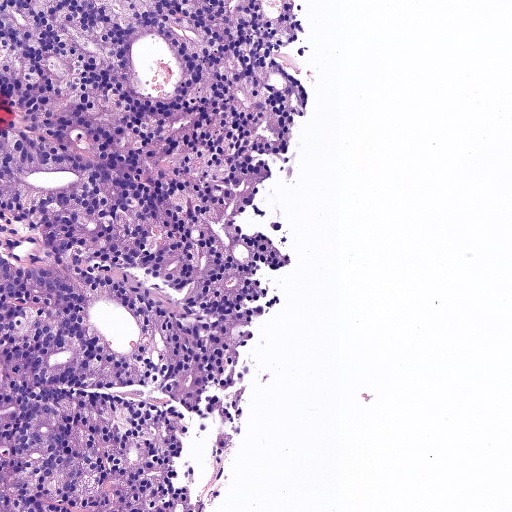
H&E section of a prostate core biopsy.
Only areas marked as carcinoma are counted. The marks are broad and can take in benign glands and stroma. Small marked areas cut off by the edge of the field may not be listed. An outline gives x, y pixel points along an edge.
Adenocarcinoma of the prostate, Gleason pattern 4 in about 90% of the tissue.
Cribriform glands are present.
Pattern 4:
(0, 0) (0, 511) (173, 511) (177, 422) (254, 277) (226, 227) (286, 137) (295, 0); excluding (4, 145) (18, 132) (20, 126) (24, 124) (30, 133) (36, 135) (42, 140) (45, 140) (50, 145) (62, 148) (73, 156) (79, 157) (87, 162) (91, 162) (99, 166) (109, 176) (114, 177) (116, 180) (120, 181) (125, 185) (128, 185) (137, 192) (143, 193) (157, 200) (162, 201) (164, 204) (168, 206) (168, 208) (172, 212) (175, 213) (169, 214) (164, 212) (163, 210) (155, 209) (145, 202) (137, 200) (136, 198) (121, 190) (100, 188) (97, 185) (93, 184) (92, 182) (88, 180) (85, 180) (77, 174) (73, 174) (69, 172) (63, 166) (57, 164) (53, 158) (50, 158) (46, 156) (45, 154) (36, 152) (28, 152) (26, 150) (15, 151) (12, 149) (7, 149)